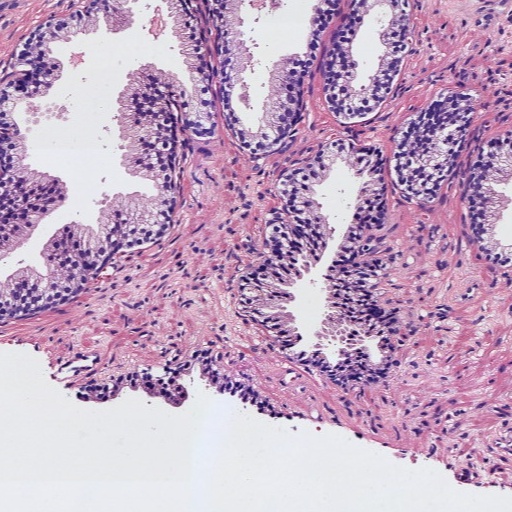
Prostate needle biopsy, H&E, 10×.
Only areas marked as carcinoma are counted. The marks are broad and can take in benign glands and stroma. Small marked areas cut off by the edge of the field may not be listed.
No carcinoma. Benign prostate.